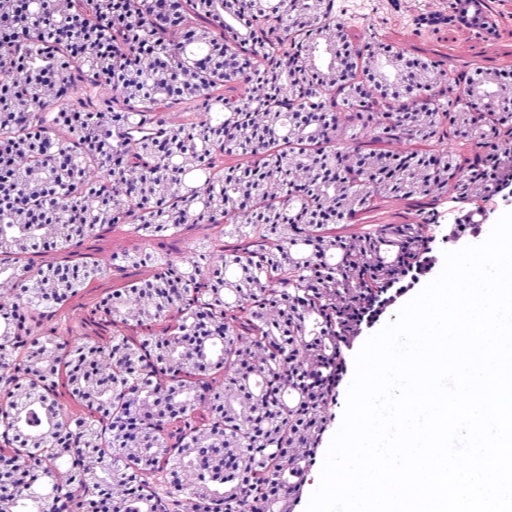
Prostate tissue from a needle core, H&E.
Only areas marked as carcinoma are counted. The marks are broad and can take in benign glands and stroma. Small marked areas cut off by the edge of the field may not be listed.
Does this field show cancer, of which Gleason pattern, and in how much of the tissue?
Yes: adenocarcinoma, Gleason pattern 4.
Pattern 4 in nearly all of the tissue.